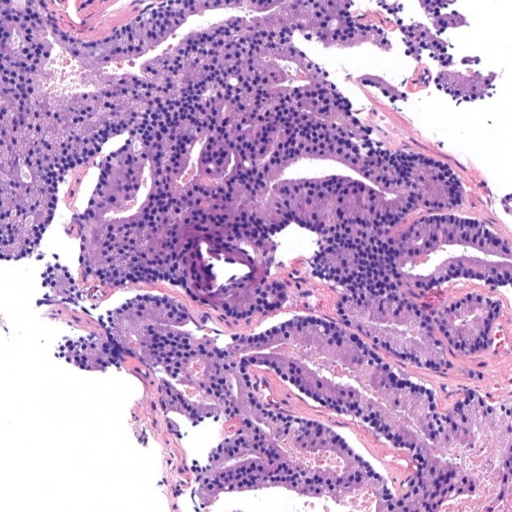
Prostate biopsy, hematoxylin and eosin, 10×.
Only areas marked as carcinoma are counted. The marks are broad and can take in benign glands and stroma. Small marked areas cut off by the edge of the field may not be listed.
Adenocarcinoma of the prostate, Gleason pattern 4 in about 60% of the tissue.
Cribriform pattern: absent.